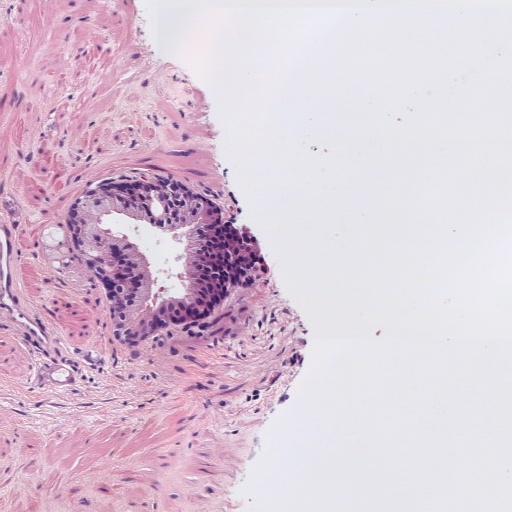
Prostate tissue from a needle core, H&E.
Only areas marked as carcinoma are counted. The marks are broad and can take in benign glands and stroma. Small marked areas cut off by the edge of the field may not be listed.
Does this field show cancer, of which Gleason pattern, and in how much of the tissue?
Yes: adenocarcinoma, Gleason pattern 4.
Pattern 4 in under 5% of the tissue.